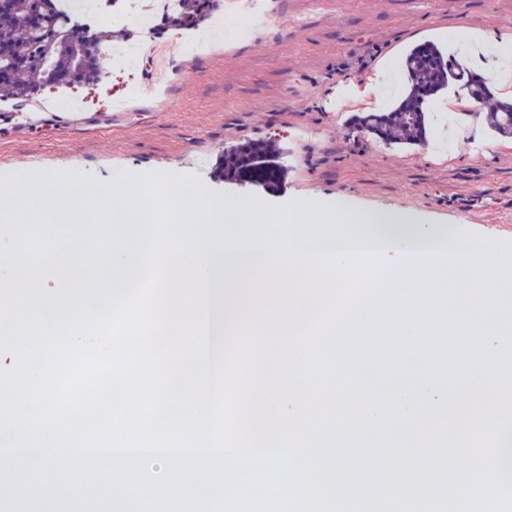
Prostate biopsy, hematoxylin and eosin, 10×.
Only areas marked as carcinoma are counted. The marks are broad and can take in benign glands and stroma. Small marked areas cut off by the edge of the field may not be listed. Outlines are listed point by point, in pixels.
Adenocarcinoma, Gleason pattern 4 in about 20% of the tissue.
There is a cribriform component.
Pattern 4:
(0, 0) (0, 127) (32, 102) (60, 109) (93, 98) (96, 69) (78, 29) (49, 0)
(295, 150) (280, 147) (274, 137) (244, 141) (223, 149) (216, 156) (209, 178) (217, 185) (236, 181) (242, 185) (258, 186) (273, 197) (285, 195) (289, 181) (284, 166) (297, 160) (283, 162) (279, 159) (291, 155)
(344, 121) (351, 140) (350, 146) (357, 146) (356, 138) (361, 133) (369, 131) (377, 134) (391, 145) (418, 144) (428, 149) (430, 136) (423, 105) (425, 98) (435, 91) (443, 91) (448, 88) (450, 78) (465, 78) (470, 94) (481, 104) (489, 125) (501, 136) (511, 138) (511, 104) (495, 100) (482, 79) (463, 67) (451, 53) (446, 55) (444, 63) (437, 48) (427, 42) (414, 48) (405, 59) (405, 69) (411, 80) (411, 86) (403, 104) (394, 113) (373, 118) (350, 116)